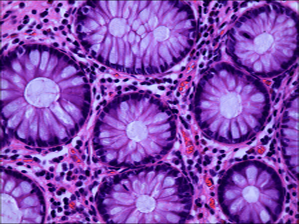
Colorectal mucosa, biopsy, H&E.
The tissue shows benign colorectal glands without dysplasia.